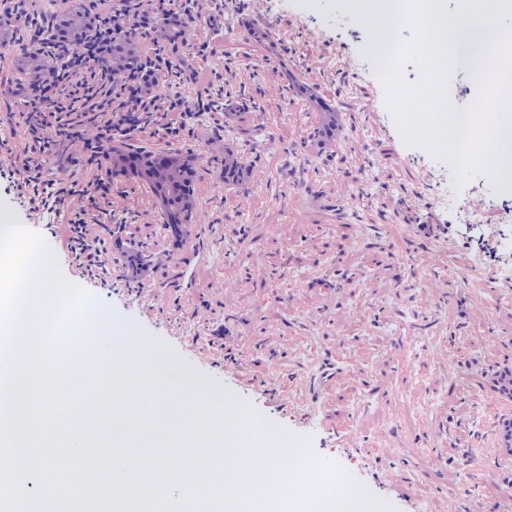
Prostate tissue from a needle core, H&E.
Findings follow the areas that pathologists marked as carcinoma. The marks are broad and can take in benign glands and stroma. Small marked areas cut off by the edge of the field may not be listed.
Diagnosis: adenocarcinoma
Gleason pattern 4: about 45% of the tissue
Cribriform pattern: absent.